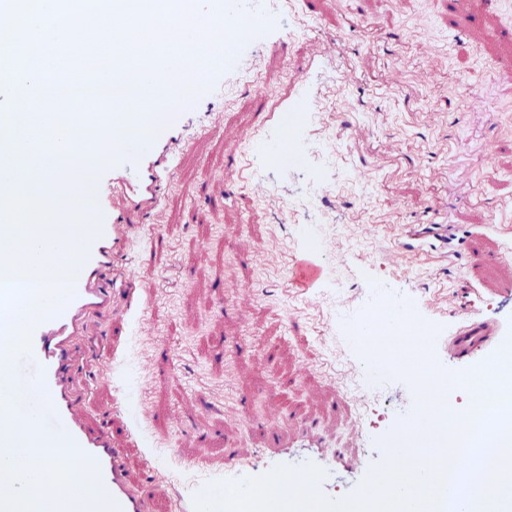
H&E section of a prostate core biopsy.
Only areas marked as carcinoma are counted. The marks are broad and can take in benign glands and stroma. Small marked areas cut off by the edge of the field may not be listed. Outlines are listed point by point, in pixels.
Benign prostatic tissue; no carcinoma.